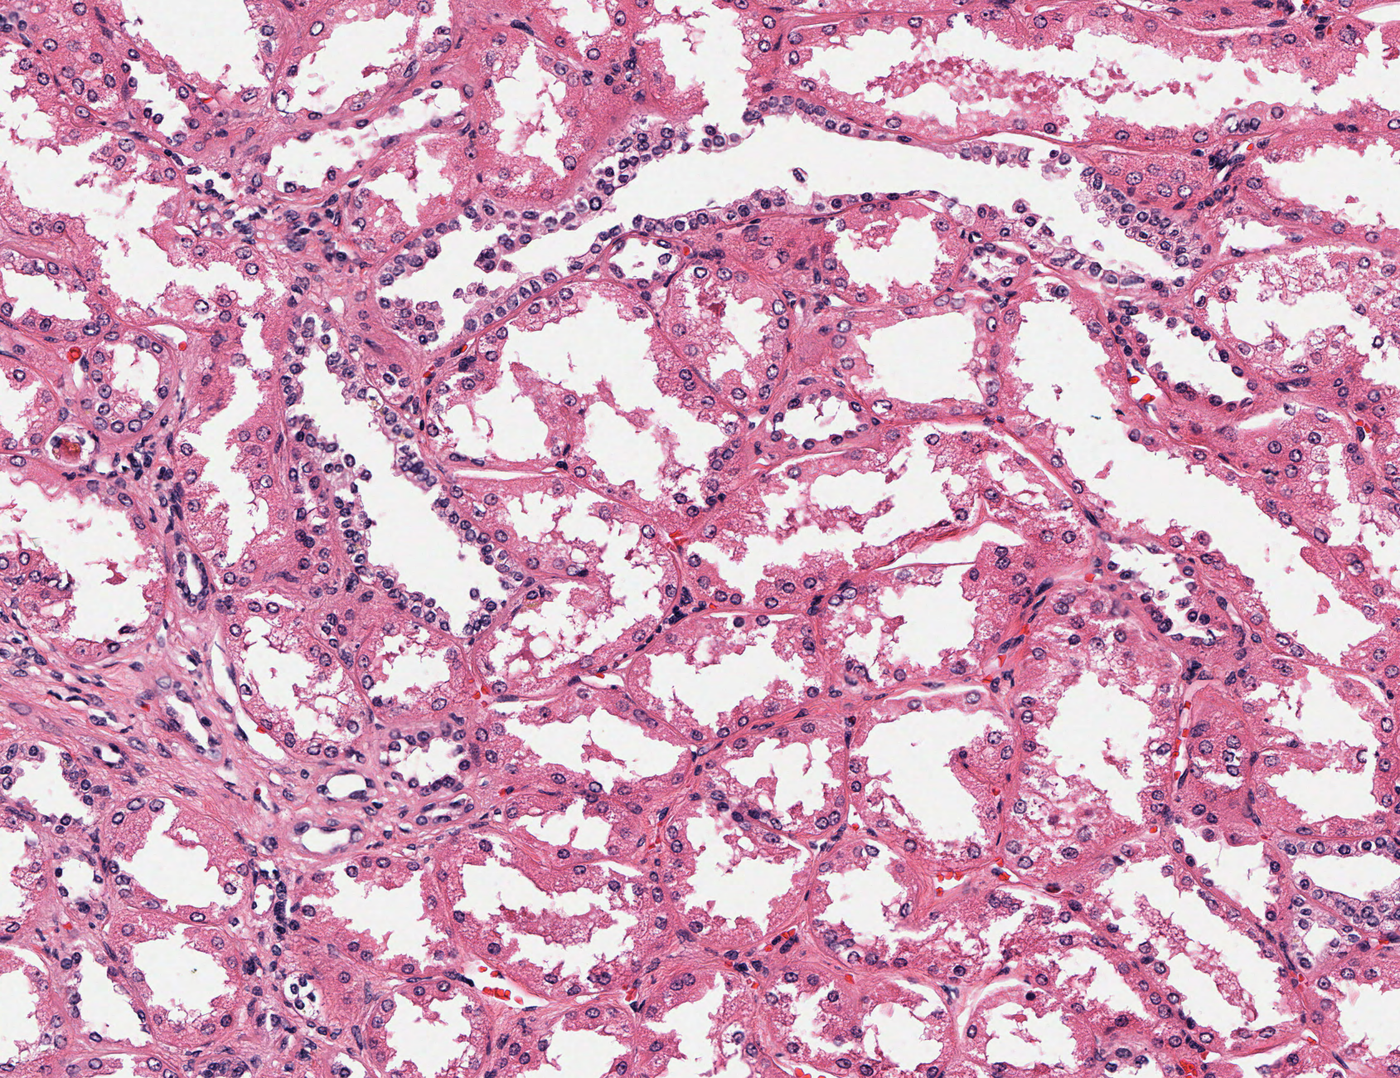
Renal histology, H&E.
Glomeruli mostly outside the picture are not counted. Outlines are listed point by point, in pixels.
No glomeruli in this field.